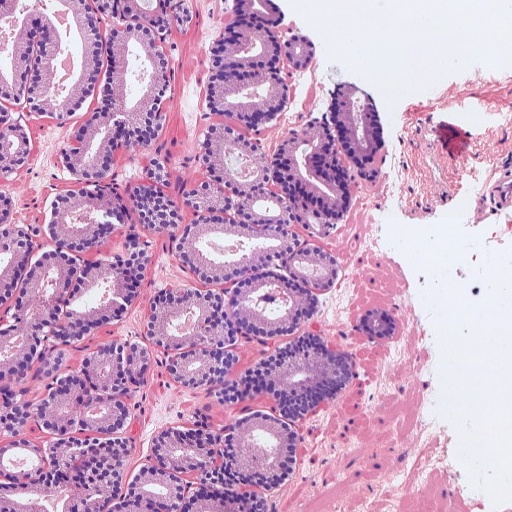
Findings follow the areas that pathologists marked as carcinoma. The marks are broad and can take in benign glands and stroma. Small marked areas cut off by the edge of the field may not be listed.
Prostate needle biopsy, H&E, 10×.
Prostatic adenocarcinoma, Gleason pattern 3 in about 85% of the tissue.